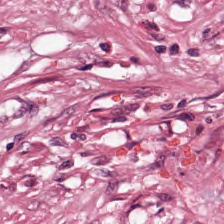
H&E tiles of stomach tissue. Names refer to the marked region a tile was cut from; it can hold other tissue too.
Stroma.
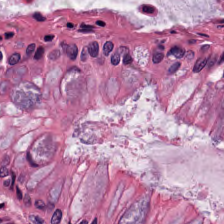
Normal mucosa.
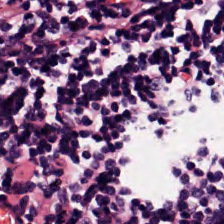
Lymphocyte aggregate.
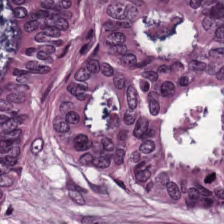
Tumor epithelium.
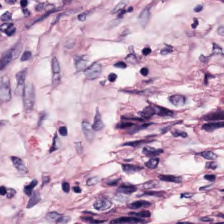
Stroma.
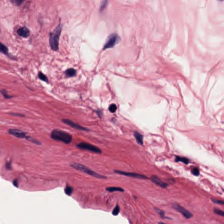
Muscle.
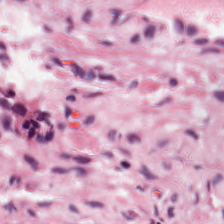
Stroma.
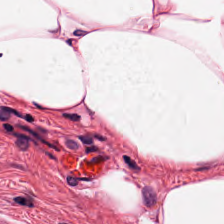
Adipose tissue.